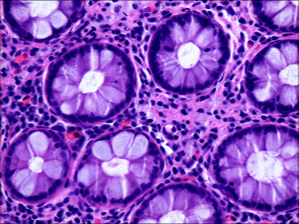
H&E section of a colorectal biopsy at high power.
The tissue shows benign colorectal glands without dysplasia.